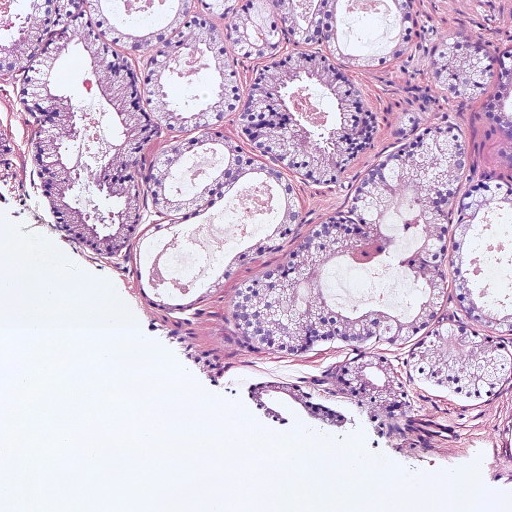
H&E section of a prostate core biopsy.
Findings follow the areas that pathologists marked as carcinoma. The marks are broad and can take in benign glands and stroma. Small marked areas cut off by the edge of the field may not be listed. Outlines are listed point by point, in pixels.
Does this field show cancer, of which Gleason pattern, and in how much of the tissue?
Yes: adenocarcinoma, Gleason pattern 3.
Pattern 3 in about 90% of the tissue.
Pattern 3:
0,0 0,81 75,256 176,330 380,369 480,427 511,479 511,311 487,308 466,253 511,210 511,24 419,0 120,0 126,18 169,9 129,31 104,0